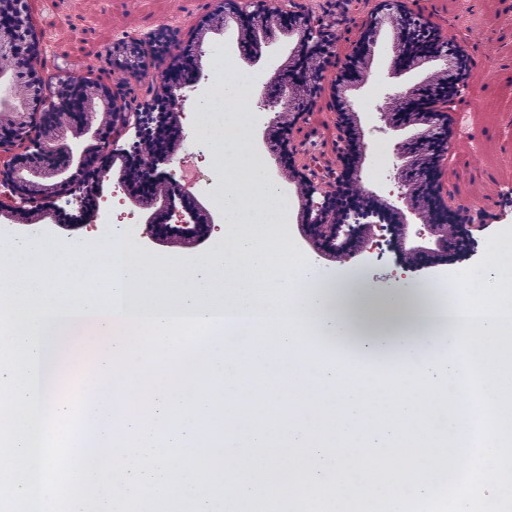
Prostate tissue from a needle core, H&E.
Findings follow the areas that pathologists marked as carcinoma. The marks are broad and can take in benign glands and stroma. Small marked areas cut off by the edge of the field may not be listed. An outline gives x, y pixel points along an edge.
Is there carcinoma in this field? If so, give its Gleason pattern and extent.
Benign prostatic tissue; no carcinoma.